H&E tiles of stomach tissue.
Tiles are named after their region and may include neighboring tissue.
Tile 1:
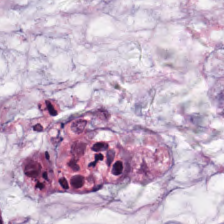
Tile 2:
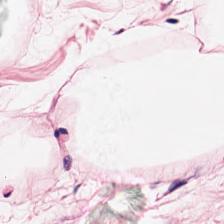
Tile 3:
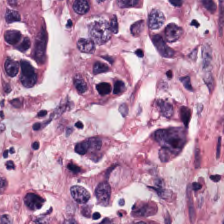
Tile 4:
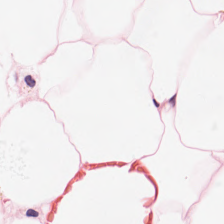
Tile 1: mucus.
Tile 2: adipose tissue.
Tile 3: tumor epithelium.
Tile 4: adipose tissue.